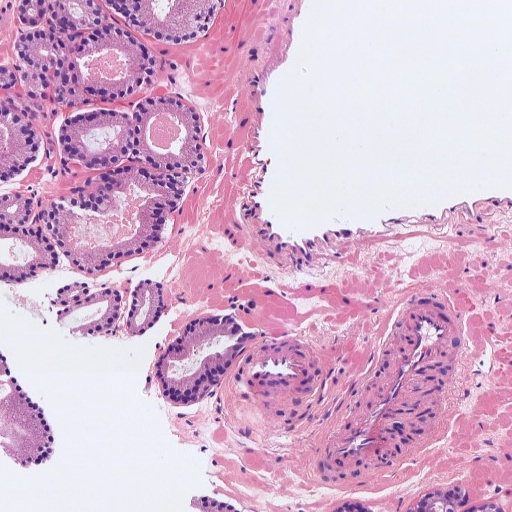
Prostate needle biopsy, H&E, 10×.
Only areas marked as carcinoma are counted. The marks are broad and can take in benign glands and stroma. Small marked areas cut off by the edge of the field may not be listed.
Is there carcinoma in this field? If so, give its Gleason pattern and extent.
Yes: prostatic adenocarcinoma, Gleason pattern 3.
Pattern 3 in about 40% of the tissue.